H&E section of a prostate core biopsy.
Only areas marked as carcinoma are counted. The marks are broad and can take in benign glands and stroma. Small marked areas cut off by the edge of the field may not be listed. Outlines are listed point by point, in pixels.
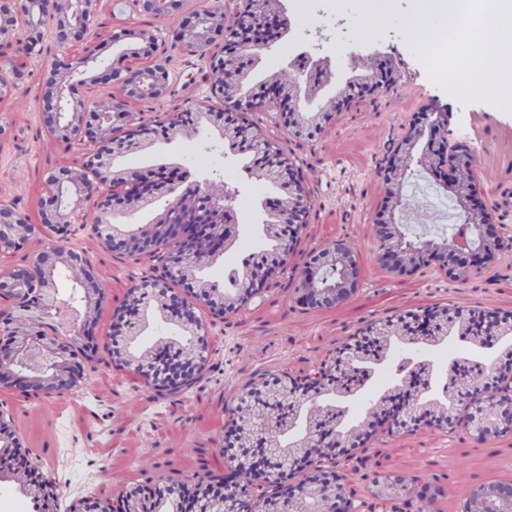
Adenocarcinoma of the prostate, Gleason pattern 3 in about 25% of the tissue.
Pattern 3:
89,169 71,166 39,174 29,211 0,200 1,390 63,393 86,384 95,369 95,321 103,295 89,249 65,242 97,214 97,182
0,153 10,136 5,104 42,59 46,76 37,105 38,136 52,148 80,156 131,125 137,115 110,95 137,106 159,100 170,86 170,72 180,62 199,57 222,40 232,23 232,8 221,0 209,0 177,25 160,30 161,22 184,0 114,0 105,9 95,40 96,0 0,0
445,100 424,104 381,167 384,194 374,216 379,240 371,253 360,257 336,244 312,254 282,296 294,315 323,314 353,301 367,264 400,278 431,270 458,289 506,256 511,229 489,198 478,152 465,140 452,142 454,108